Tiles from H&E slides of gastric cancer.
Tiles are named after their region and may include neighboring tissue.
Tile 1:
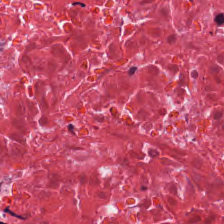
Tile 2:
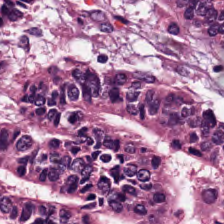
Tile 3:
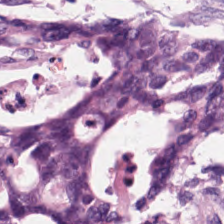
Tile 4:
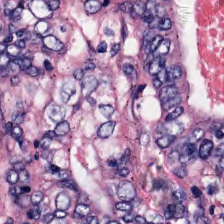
Tile 1: debris.
Tile 2: tumor epithelium.
Tile 3: tumor epithelium.
Tile 4: tumor epithelium.